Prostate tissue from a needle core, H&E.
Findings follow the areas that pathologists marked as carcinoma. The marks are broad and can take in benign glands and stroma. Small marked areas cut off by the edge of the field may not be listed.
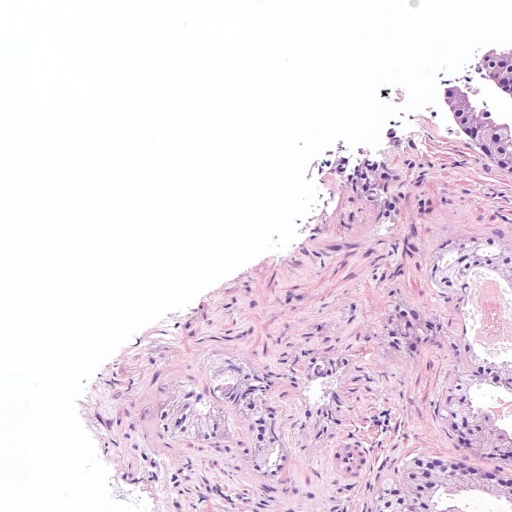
Adenocarcinoma of the prostate, Gleason pattern 3 in about 20% of the tissue.